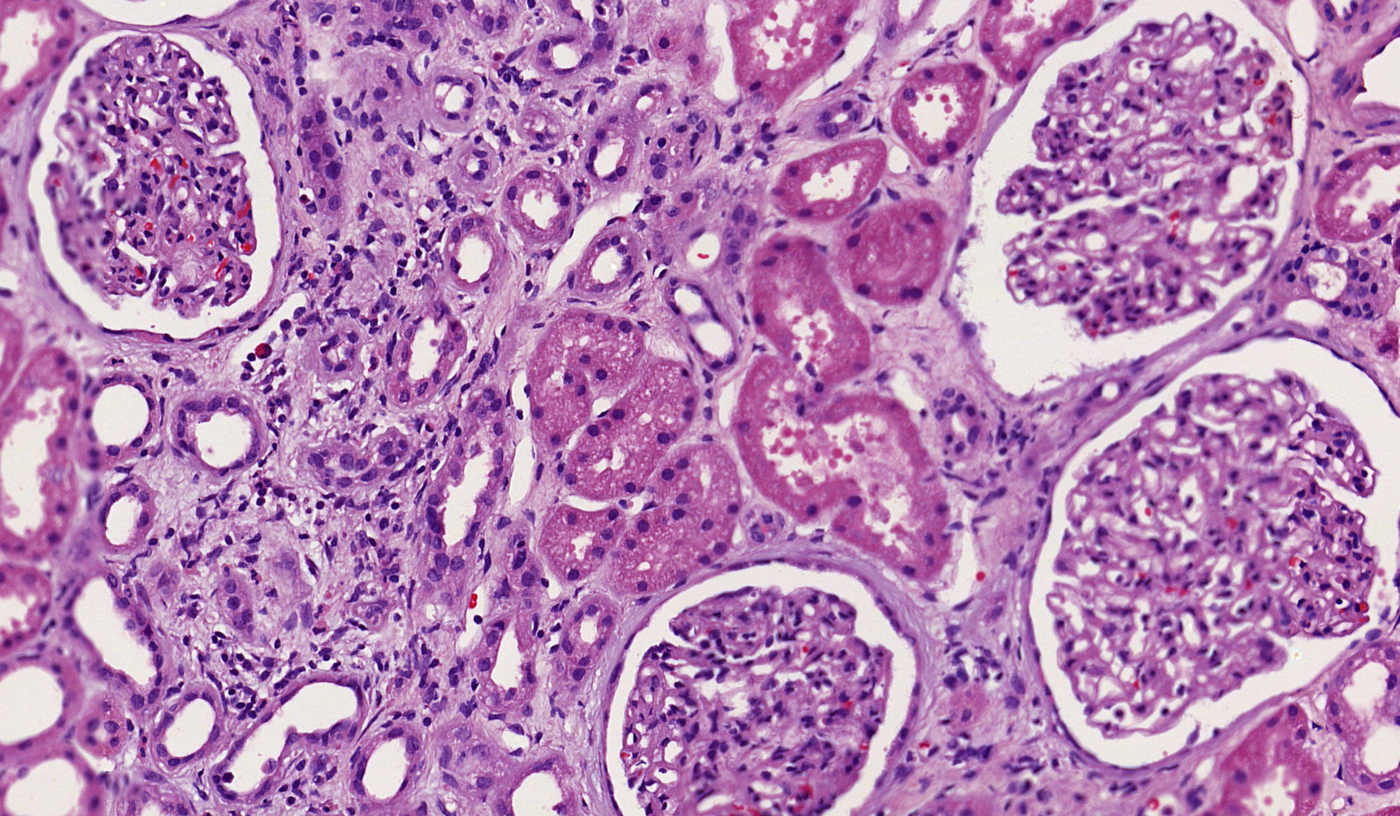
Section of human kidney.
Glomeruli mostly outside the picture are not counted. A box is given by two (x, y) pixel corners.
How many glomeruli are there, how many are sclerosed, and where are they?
4 glomeruli, none sclerosed.
Normal:
- (20, 17)-(295, 348)
- (605, 544)-(942, 815) (cut by the edge)
- (950, 0)-(1334, 417) (cut by the edge)
- (1029, 325)-(1399, 776) (cut by the edge)